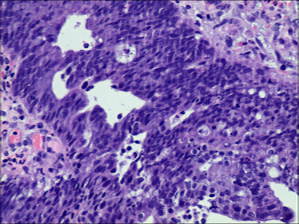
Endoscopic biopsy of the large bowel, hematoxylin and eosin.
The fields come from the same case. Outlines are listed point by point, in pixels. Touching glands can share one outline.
Tumor epithelium in the picture above:
(0, 0) (0, 43) (24, 58) (11, 92) (76, 159) (48, 190) (0, 182) (0, 223) (291, 218) (268, 184) (298, 193) (298, 85) (225, 68) (175, 0)
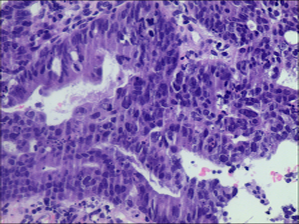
Tumor epithelium in the picture above:
(0, 0) (0, 207) (102, 197) (148, 223) (216, 223) (236, 189) (190, 179) (180, 151) (239, 166) (298, 139) (298, 90) (276, 82) (298, 65) (298, 0)
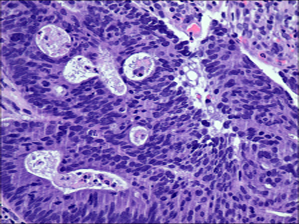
Tumor epithelium in the picture above:
(0, 0) (0, 70) (43, 117) (0, 120) (0, 203) (26, 223) (298, 223) (298, 108) (213, 20) (194, 49) (140, 0)
The findings are those of colorectal adenocarcinoma.